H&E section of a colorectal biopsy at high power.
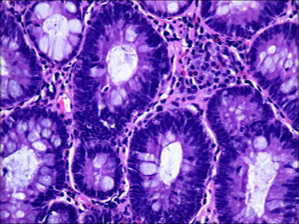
This is low-grade intraepithelial neoplasia.